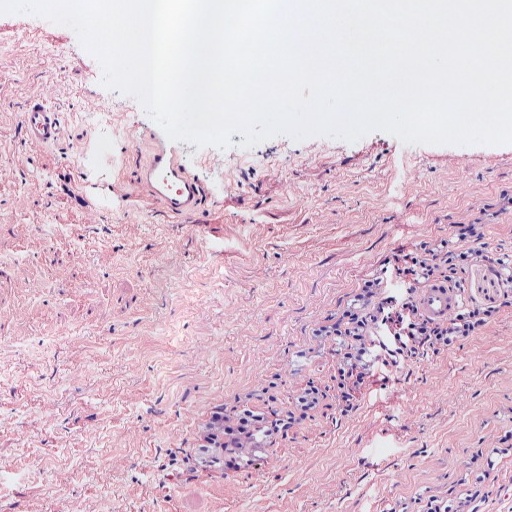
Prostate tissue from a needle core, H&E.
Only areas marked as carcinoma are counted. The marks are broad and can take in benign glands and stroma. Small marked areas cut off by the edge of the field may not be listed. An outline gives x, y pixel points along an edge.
Diagnosis: adenocarcinoma
Gleason pattern 5: about 25% of the tissue
Pattern 5:
511,188 362,265 269,368 164,450 154,484 198,491 259,465 511,318
511,402 495,413 491,424 462,448 459,462 448,476 416,493 398,495 376,511 472,511 483,497 506,482 504,477 511,467